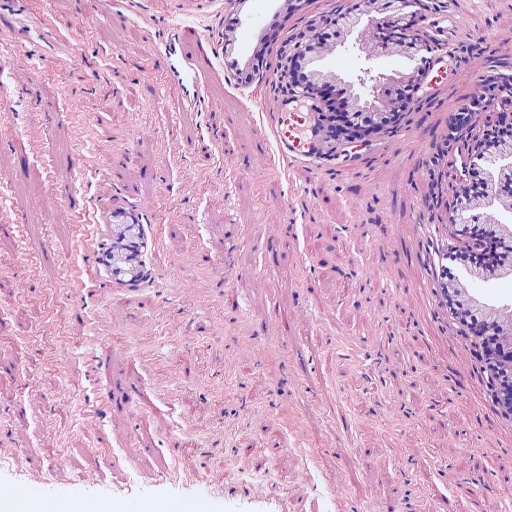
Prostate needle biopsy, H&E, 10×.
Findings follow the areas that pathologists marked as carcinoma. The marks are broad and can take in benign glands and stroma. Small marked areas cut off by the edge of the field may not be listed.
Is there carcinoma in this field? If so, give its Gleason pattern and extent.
No carcinoma. Benign prostate.